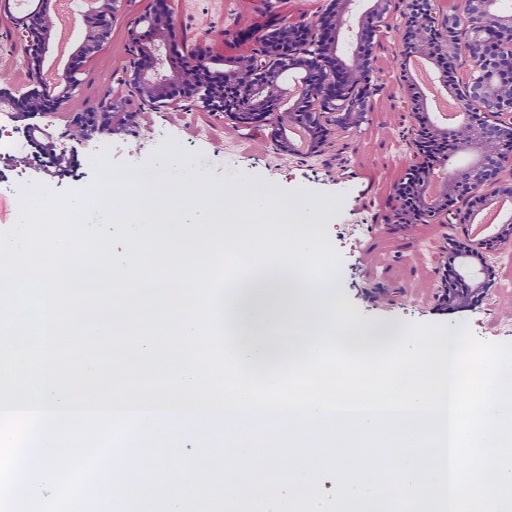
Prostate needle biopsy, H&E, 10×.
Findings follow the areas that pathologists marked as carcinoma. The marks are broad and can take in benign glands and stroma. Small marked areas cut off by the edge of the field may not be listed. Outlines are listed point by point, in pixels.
Adenocarcinoma, Gleason pattern 3 in about 85% of the tissue.
Pattern 3:
0,0 0,141 40,150 105,107 249,171 352,179 396,281 470,274 511,302 502,0